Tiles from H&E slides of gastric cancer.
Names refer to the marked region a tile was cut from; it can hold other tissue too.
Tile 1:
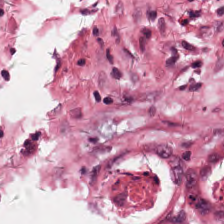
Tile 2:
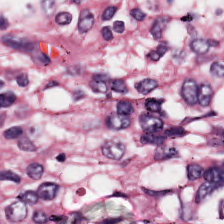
Tile 1: stroma.
Tile 2: tumor epithelium.